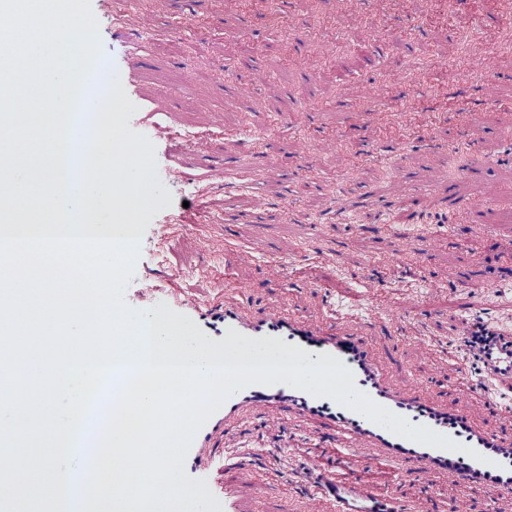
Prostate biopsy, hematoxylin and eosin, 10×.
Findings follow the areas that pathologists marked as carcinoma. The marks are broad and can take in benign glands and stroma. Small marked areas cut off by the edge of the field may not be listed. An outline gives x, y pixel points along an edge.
Benign prostatic tissue; no carcinoma.